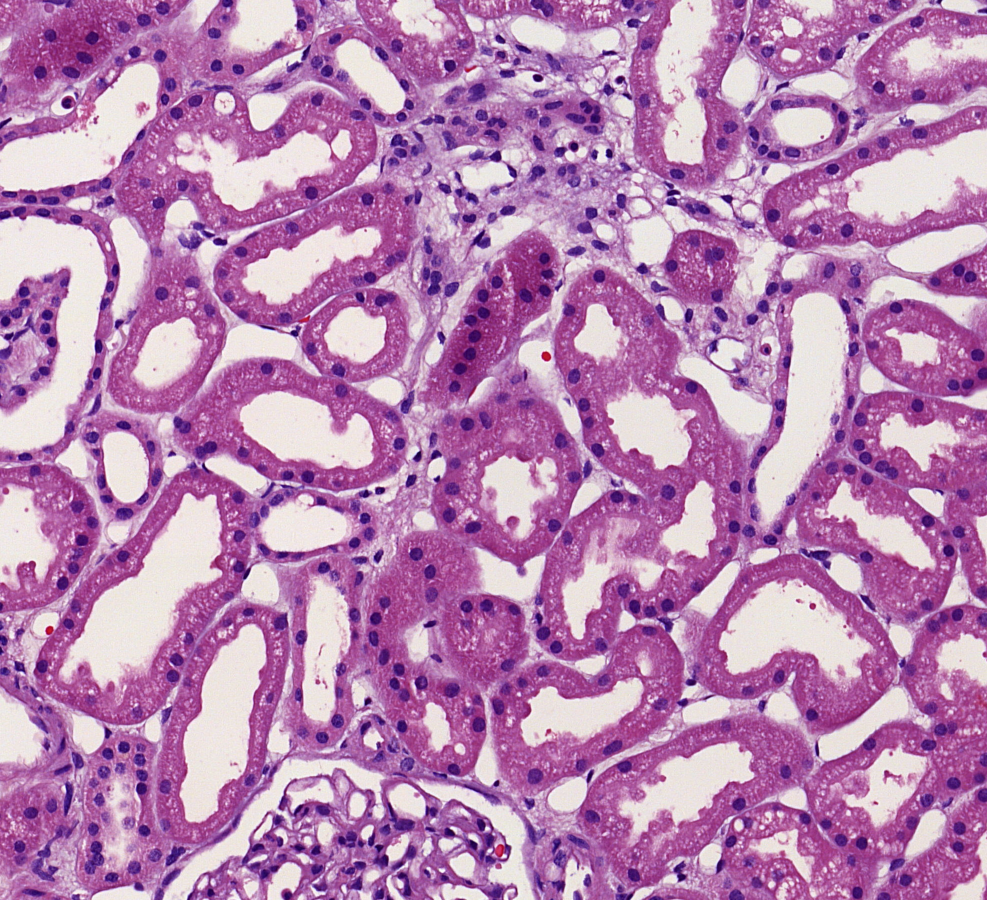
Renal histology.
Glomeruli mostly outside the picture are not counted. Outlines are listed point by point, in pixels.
One non-sclerosed glomerulus.
Non-sclerosed:
- 561,827 489,762 383,733 287,760 201,815 146,899 571,899 (cut by the edge)